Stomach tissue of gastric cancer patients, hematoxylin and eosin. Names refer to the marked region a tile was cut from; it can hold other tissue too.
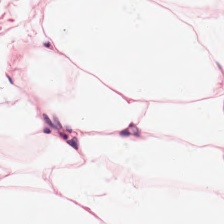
Tissue type: adipose tissue.
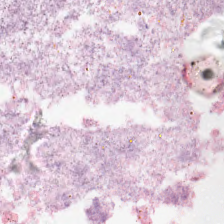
Tissue type: mucus.
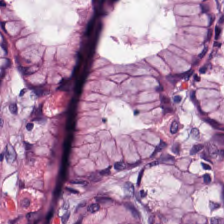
Tissue type: normal mucosa.
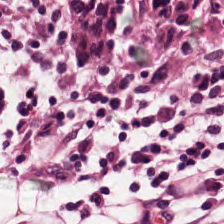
Tissue type: lymphocyte aggregate.